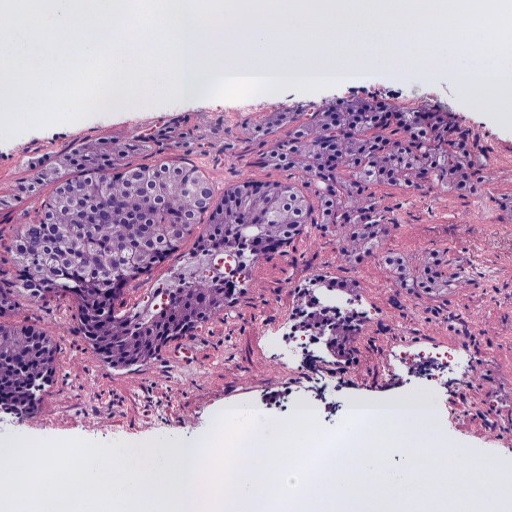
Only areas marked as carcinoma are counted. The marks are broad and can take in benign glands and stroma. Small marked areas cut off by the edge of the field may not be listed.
Prostate biopsy, hematoxylin and eosin, 10×.
Adenocarcinoma of the prostate, Gleason pattern 5 in about 75% of the tissue.